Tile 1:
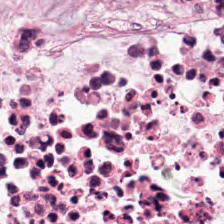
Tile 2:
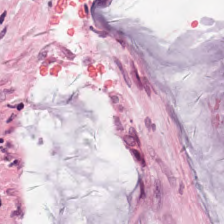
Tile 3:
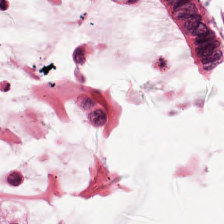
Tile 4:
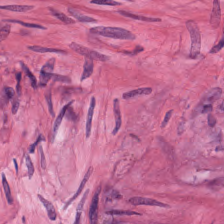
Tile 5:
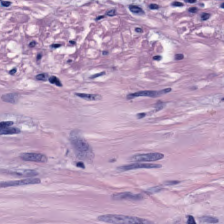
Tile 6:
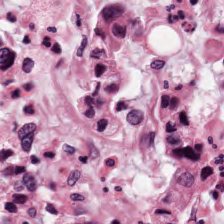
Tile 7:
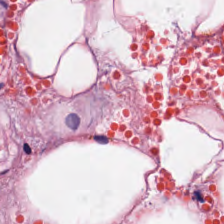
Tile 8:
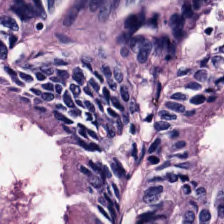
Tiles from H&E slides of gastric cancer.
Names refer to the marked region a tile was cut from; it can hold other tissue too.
Tile 1: debris.
Tile 2: mucus.
Tile 3: mucus.
Tile 4: muscle.
Tile 5: muscle.
Tile 6: tumor epithelium.
Tile 7: adipose tissue.
Tile 8: tumor epithelium.